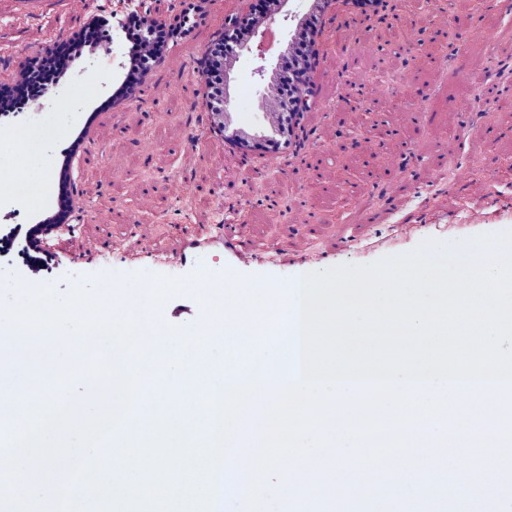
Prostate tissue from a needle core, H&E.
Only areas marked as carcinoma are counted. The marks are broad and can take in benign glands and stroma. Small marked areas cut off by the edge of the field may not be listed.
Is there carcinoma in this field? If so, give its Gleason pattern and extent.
No carcinoma. Benign prostate.